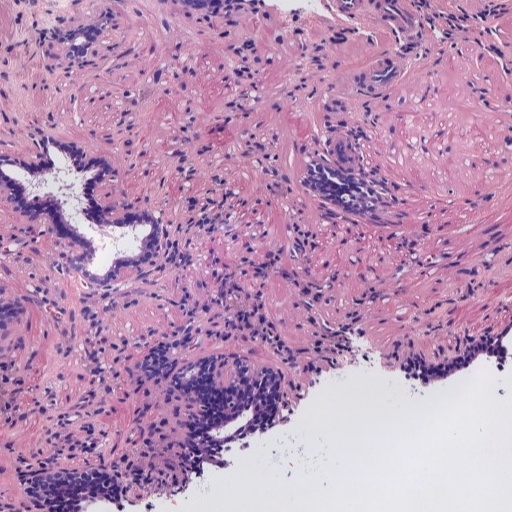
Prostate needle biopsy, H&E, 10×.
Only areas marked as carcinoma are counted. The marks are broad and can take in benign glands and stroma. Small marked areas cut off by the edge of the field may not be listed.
Benign prostatic tissue; no carcinoma.